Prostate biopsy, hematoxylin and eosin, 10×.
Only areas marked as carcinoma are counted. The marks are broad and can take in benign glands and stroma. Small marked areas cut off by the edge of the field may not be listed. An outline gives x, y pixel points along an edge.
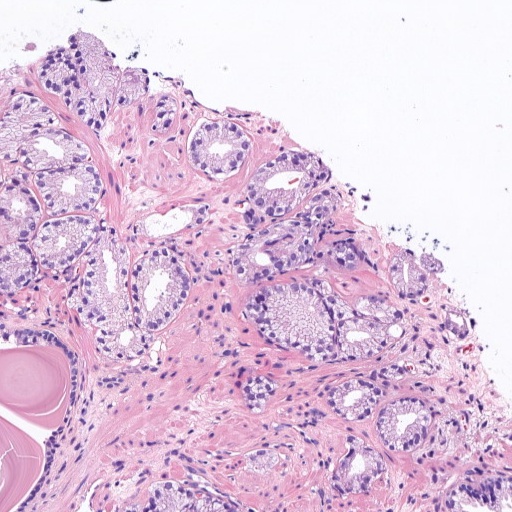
Adenocarcinoma, Gleason pattern 3 in about 50% of the tissue.
Pattern 3:
0,88 0,304 37,302 58,284 60,313 96,367 119,379 151,376 172,364 201,314 208,240 225,207 223,229 236,246 222,271 239,315 314,412 348,493 370,502 395,460 439,433 445,408 407,389 407,354 422,336 460,344 475,322 438,295 407,245 390,248 371,276 362,236 329,234 342,192 315,149 256,165 254,125 203,113 167,148 137,153 90,137 39,90